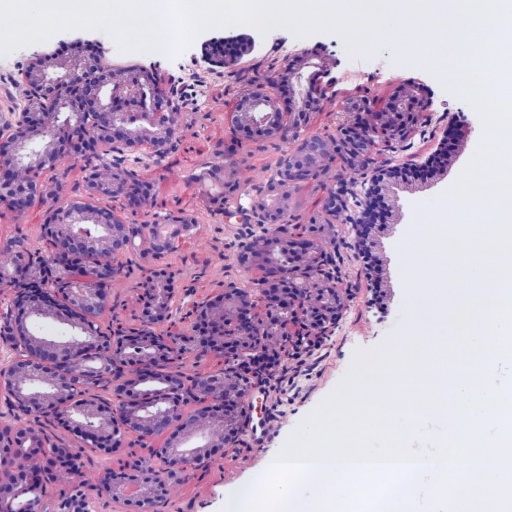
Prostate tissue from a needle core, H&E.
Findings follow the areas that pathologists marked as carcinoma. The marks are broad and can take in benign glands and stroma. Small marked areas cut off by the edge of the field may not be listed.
Adenocarcinoma, Gleason pattern 3 in about 85% of the tissue.